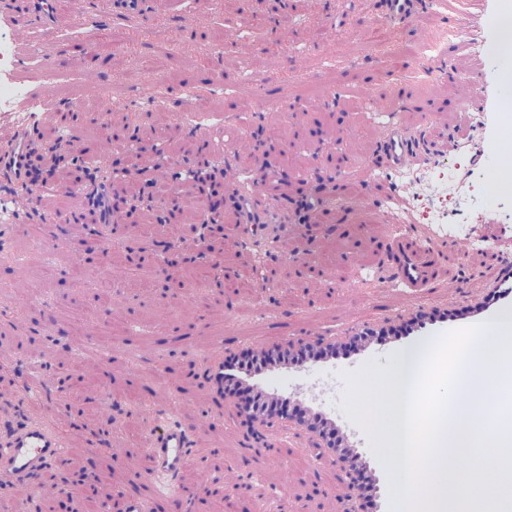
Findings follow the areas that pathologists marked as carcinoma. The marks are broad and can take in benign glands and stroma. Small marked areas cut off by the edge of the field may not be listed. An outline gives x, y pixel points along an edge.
H&E section of a prostate core biopsy.
Benign prostatic tissue; no carcinoma.